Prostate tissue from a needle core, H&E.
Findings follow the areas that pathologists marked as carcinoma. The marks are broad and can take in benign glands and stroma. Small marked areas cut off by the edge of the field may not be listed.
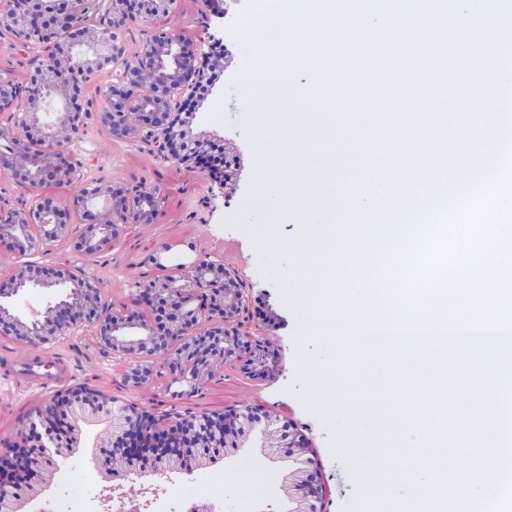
Diagnosis: adenocarcinoma of the prostate
Gleason pattern 3: about 60% of the tissue